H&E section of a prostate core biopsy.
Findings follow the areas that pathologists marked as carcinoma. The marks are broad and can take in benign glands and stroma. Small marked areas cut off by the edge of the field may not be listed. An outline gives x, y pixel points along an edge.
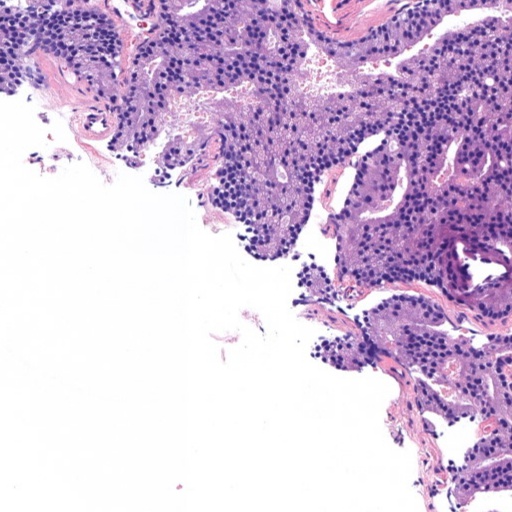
Prostatic adenocarcinoma, Gleason pattern 4 in about 65% of the tissue.
Pattern 4:
(0, 0) (5, 88) (23, 90) (38, 56) (60, 52) (87, 88) (122, 96) (130, 145) (178, 132) (224, 142) (215, 199) (252, 230) (257, 263) (291, 251) (318, 181) (376, 132) (385, 146) (342, 218) (370, 226) (404, 207) (434, 108) (511, 63) (511, 0) (422, 0) (343, 29) (310, 0)
(377, 293) (357, 316) (356, 333) (391, 370) (419, 381) (412, 417) (443, 481) (444, 511) (471, 511) (479, 495) (511, 493) (511, 334) (463, 340) (448, 308) (430, 295) (395, 287)